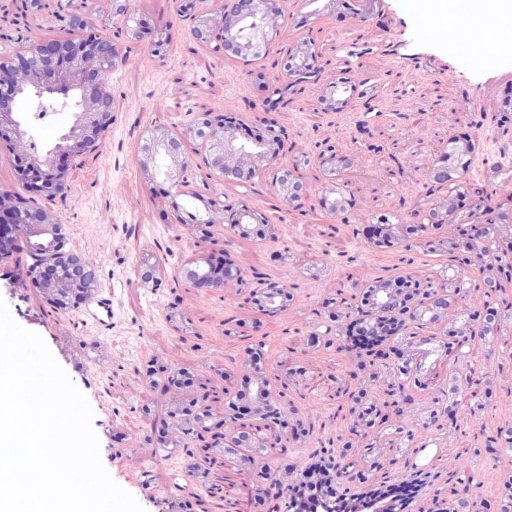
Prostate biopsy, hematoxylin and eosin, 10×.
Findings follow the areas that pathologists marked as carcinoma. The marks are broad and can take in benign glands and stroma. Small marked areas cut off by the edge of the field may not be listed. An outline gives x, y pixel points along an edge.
Prostatic adenocarcinoma, Gleason pattern 4 in about 45% and pattern 3 in about 15% of the tissue.
Pattern 4:
99,5 99,22 111,35 172,63 184,63 204,53 221,29 221,19 211,7 215,0 169,0 173,20 164,28 145,18 130,0 102,0
511,75 436,140 389,213 362,202 343,146 277,168 282,272 215,321 182,312 158,247 132,261 173,346 139,365 139,429 223,511 272,511 321,449 353,486 511,463
511,472 448,483 432,496 429,511 511,511
Pattern 3:
353,0 221,0 222,30 209,51 220,103 195,159 182,155 167,114 155,114 138,128 139,176 176,207 189,250 178,264 188,290 211,298 208,292 242,284 243,259 274,234 265,216 253,212 250,181 275,167 291,148 290,139 310,121 347,114 365,98 358,76 324,73 319,38